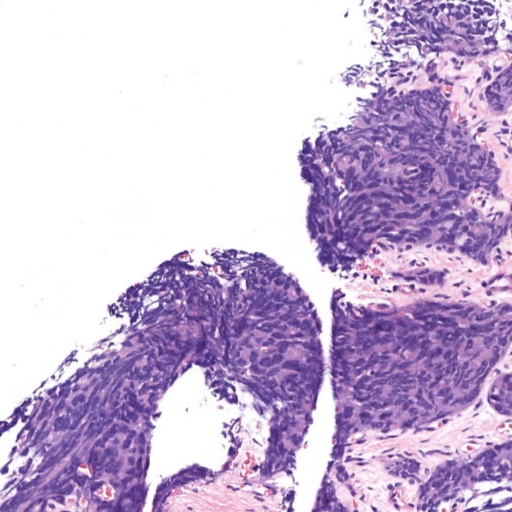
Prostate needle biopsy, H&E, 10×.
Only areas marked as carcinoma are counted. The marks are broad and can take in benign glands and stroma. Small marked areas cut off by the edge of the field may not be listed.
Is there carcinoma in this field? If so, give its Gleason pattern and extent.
Yes: prostatic adenocarcinoma, Gleason pattern 5.
Pattern 5 in about 65% of the tissue.